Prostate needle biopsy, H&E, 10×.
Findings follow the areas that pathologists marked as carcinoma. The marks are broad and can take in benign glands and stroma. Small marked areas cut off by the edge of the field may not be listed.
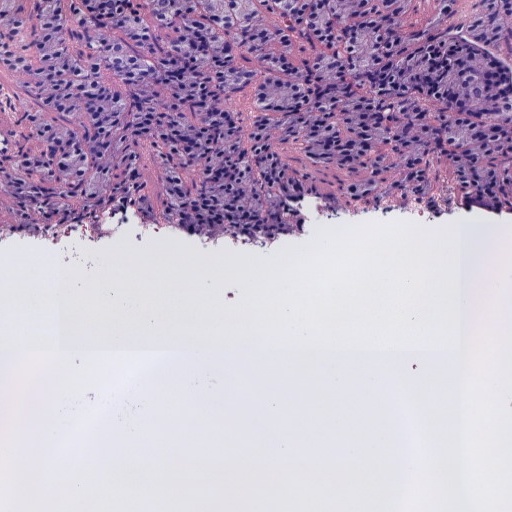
Prostatic adenocarcinoma, Gleason pattern 5 in nearly all of the tissue.